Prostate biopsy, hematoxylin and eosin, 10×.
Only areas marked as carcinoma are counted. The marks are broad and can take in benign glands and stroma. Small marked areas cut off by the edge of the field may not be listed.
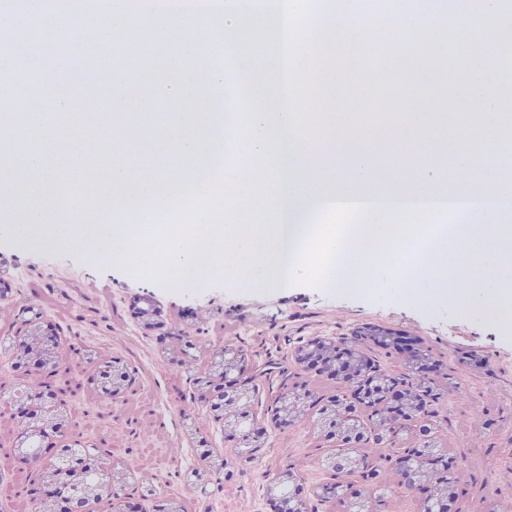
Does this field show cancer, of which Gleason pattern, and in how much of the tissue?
Yes: prostatic adenocarcinoma, Gleason pattern 4.
Pattern 4 in about 85% of the tissue.